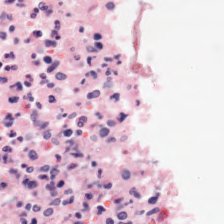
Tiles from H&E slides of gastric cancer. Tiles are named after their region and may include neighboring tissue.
Tissue class: debris.
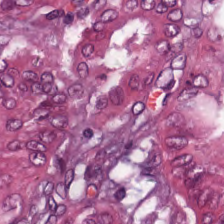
Tissue class: tumor epithelium.
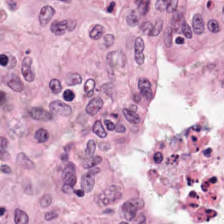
Tissue class: tumor epithelium.
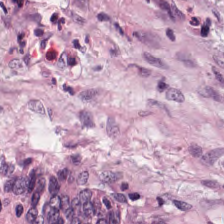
Tissue class: stroma.
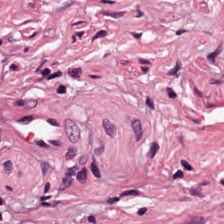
Tissue class: stroma.
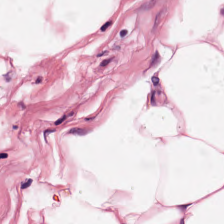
Tissue class: adipose tissue.